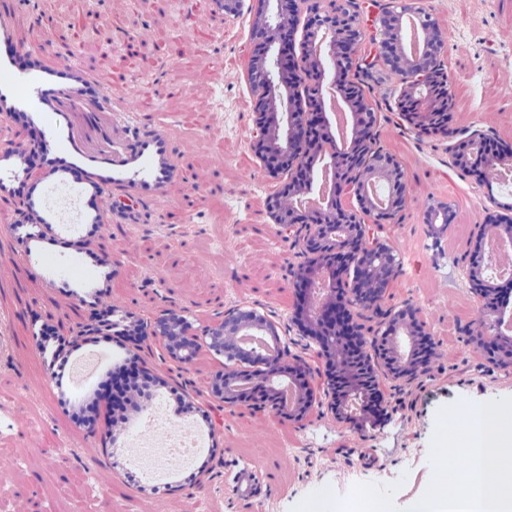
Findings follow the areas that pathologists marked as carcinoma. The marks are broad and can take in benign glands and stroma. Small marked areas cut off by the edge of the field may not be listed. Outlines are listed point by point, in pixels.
Prostate biopsy, hematoxylin and eosin, 10×.
Adenocarcinoma, Gleason pattern 3 in about 35% of the tissue.
Pattern 3:
(202, 0) (250, 29) (245, 80) (258, 159) (270, 181) (280, 178) (267, 220) (283, 234) (301, 227) (307, 261) (290, 303) (327, 352) (333, 385) (315, 392) (261, 304) (236, 298) (204, 328) (169, 304) (151, 311) (171, 360) (191, 362) (200, 349) (223, 363) (214, 384) (223, 406) (268, 401) (292, 431) (306, 431) (334, 386) (348, 425) (377, 450) (393, 435) (394, 389) (429, 368) (439, 343) (396, 249) (401, 205) (429, 206) (438, 252) (477, 226) (469, 287) (474, 298) (488, 296) (477, 346) (488, 364) (511, 360) (511, 131) (450, 121) (455, 77) (442, 30) (418, 0)